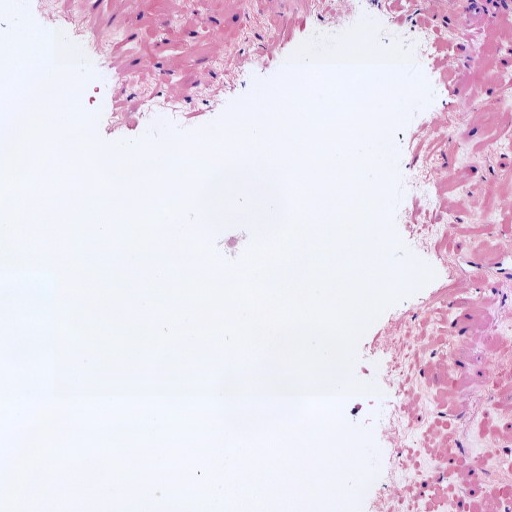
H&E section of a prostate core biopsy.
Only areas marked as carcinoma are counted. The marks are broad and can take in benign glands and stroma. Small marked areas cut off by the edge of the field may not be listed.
No carcinoma. Benign prostate.